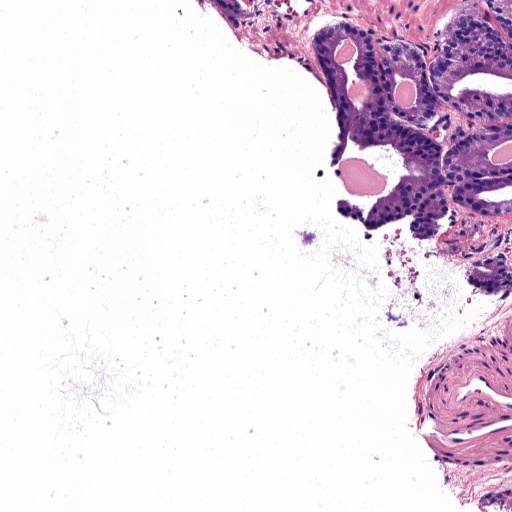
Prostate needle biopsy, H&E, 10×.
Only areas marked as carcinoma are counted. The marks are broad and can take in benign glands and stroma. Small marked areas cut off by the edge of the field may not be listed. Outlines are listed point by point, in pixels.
Adenocarcinoma of the prostate, Gleason pattern 3 in about 25% of the tissue.
Pattern 3:
511,0 476,0 476,15 454,14 428,64 402,40 382,41 376,55 385,99 402,123 423,128 454,111 475,128 448,146 439,172 456,186 450,200 486,219 511,216